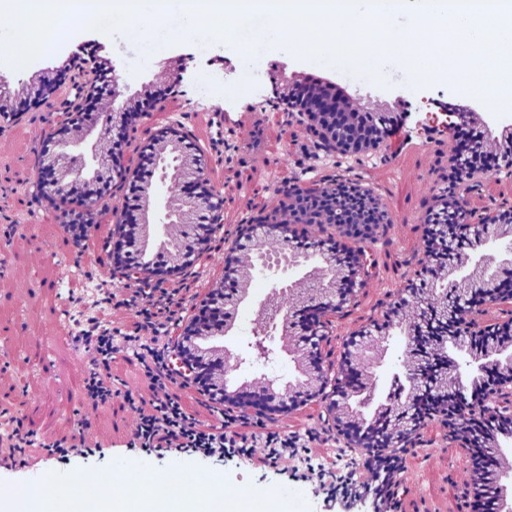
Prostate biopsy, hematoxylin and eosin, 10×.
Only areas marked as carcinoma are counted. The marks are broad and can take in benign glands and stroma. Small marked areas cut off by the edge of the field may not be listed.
Benign prostatic tissue; no carcinoma.